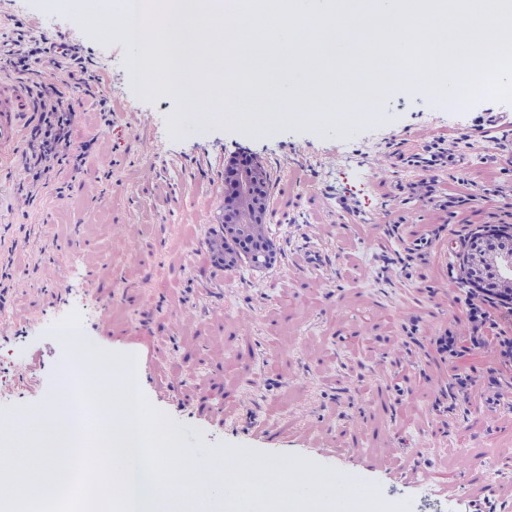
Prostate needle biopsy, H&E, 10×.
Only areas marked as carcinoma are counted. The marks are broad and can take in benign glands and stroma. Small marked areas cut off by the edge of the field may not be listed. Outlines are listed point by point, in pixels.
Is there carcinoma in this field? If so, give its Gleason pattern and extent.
Yes: prostatic adenocarcinoma, Gleason patterns 5 and 4.
Pattern 5 in about 25% and pattern 4 in under 5% of the tissue.
Pattern 5:
11,13 2,18 7,27 0,30 0,74 20,85 32,106 19,126 21,144 0,169 2,180 11,186 2,202 0,317 10,312 15,265 33,248 29,210 40,190 49,189 53,179 57,184 48,201 75,198 76,180 91,168 97,138 122,123 118,96 106,75 108,61 74,38 46,30 36,18
511,123 491,132 441,133 428,142 399,139 389,133 379,137 378,147 385,159 394,159 401,168 421,171 419,175 390,176 400,196 396,205 407,209 421,205 444,216 438,224 417,228 407,217 418,211 400,213 384,222 382,239 370,251 377,266 370,280 371,288 382,284 397,291 399,279 414,282 416,256 424,249 433,249 448,227 463,213 458,212 456,206 474,201 511,203
447,255 444,258 444,276 452,290 450,295 452,301 457,301 466,313 465,343 461,345 457,331 453,330 450,324 444,323 440,327 434,342 435,356 427,346 427,340 421,333 423,326 426,324 424,315 408,310 406,317 400,318 398,321 398,327 403,337 401,347 406,357 409,357 410,360 418,360 419,364 414,371 404,371 400,380 393,380 391,389 394,397 404,397 411,385 418,379 423,380 428,387 434,386 432,372 435,376 442,377 442,382 429,403 431,418 439,423 439,438 442,442 452,436 451,423 454,420 459,420 459,426 467,427 469,423 480,416 475,410 475,401 471,395 474,389 483,381 486,381 489,388 481,394 479,408 486,413 490,411 493,416 499,417 490,420 490,425 484,430 482,440 502,439 508,433 507,427 502,423 511,422 511,390 505,385 502,374 490,357 486,340 474,334 483,327 487,327 492,330 492,337 496,340 505,340 509,338 509,332 498,317 480,301 484,297 481,292 466,283 451,255
Pattern 4:
248,146 235,147 229,154 219,186 215,220 206,226 204,248 218,275 237,272 242,262 255,272 271,271 279,262 266,228 272,197 268,162 264,155